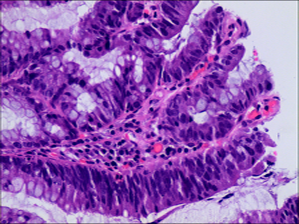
Endoscopic biopsy of the large bowel, hematoxylin and eosin.
Diagnosis: high-grade intraepithelial neoplasia.